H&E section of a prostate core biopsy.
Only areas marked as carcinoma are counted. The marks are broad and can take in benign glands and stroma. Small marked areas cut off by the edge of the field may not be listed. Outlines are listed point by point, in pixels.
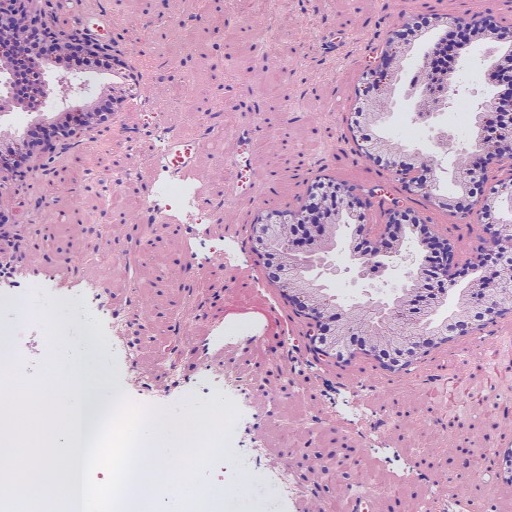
No carcinoma. Benign prostate.